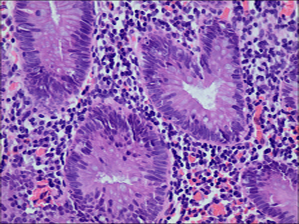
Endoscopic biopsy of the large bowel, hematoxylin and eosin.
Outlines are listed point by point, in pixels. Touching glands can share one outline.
Impression: low-grade dysplasia (intraepithelial neoplasia).
Glands:
18,0 14,35 27,62 25,84 42,102 56,104 71,91 77,93 91,58 91,6 87,0
89,108 90,121 78,129 77,145 64,164 75,208 99,223 162,223 166,153 136,114 121,117 106,106
150,33 143,45 150,102 164,117 206,139 228,140 242,130 237,37 230,25 215,20 202,26 204,51 199,66 170,40
247,168 243,172 243,184 250,189 249,196 263,207 264,212 278,216 282,223 298,223 298,174 275,161 260,169
297,53 296,55 294,55 290,58 289,66 287,69 287,72 284,76 286,82 285,87 283,89 283,94 285,97 287,106 292,108 292,113 298,120 298,53